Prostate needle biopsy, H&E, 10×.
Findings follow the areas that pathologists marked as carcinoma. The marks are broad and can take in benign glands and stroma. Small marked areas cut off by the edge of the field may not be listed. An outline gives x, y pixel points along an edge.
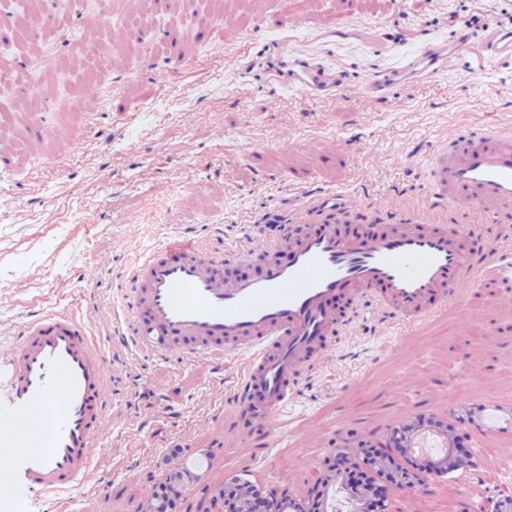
Adenocarcinoma, Gleason pattern 4 in about 10% of the tissue.
Pattern 4:
511,402 445,407 443,422 426,415 413,416 395,423 391,440 385,443 373,441 343,424 326,425 320,432 326,459 317,473 318,479 310,487 306,499 295,501 279,488 249,482 244,474 210,475 208,469 222,454 221,441 200,444 191,440 172,442 160,448 149,460 149,473 142,488 142,509 511,511 511,473 495,480 482,500 468,502 463,498 459,486 476,459 477,446 452,426 472,433 486,445 499,446 511,442